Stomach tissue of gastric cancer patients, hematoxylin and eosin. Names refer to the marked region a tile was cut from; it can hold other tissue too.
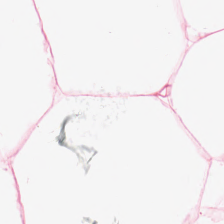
Tissue type: adipose tissue.
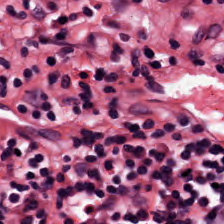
Tissue type: lymphocyte aggregate.